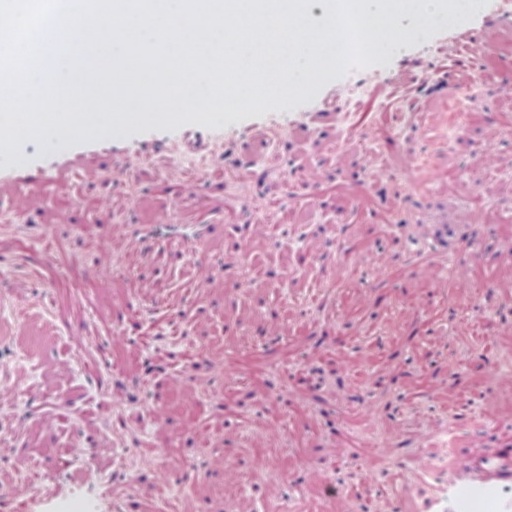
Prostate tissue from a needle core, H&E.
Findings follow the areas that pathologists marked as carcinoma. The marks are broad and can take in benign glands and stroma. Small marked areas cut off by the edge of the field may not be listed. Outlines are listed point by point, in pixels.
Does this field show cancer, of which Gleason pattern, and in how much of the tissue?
No carcinoma. Benign prostate.